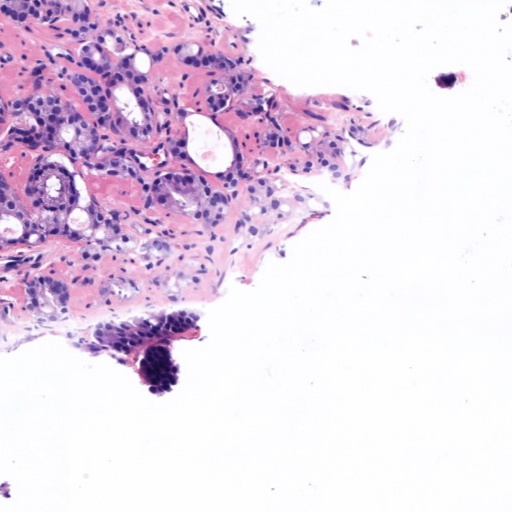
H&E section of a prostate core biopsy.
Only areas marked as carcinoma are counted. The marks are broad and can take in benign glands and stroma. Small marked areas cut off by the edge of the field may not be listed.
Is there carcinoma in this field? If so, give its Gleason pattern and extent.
Yes: prostatic adenocarcinoma, Gleason pattern 4.
Pattern 4 in about 65% of the tissue.